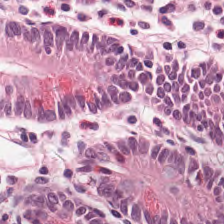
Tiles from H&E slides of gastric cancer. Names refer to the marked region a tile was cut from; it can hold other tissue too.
Tissue type: normal mucosa.
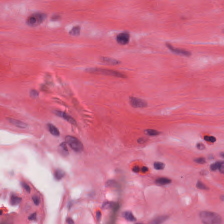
Tissue type: muscle.
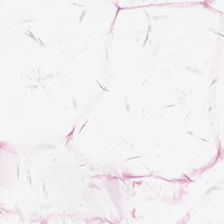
Tissue type: adipose tissue.
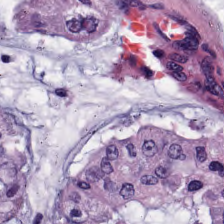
Tissue type: mucus.